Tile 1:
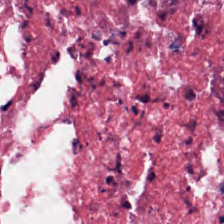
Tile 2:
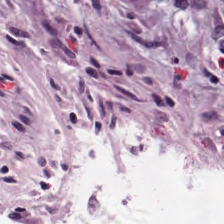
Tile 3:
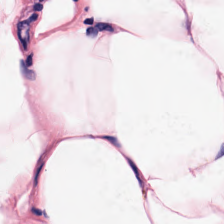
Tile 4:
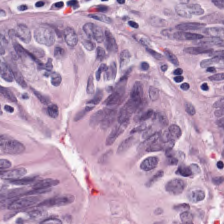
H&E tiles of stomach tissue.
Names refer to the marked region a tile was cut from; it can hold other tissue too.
Tile 1: debris.
Tile 2: stroma.
Tile 3: adipose tissue.
Tile 4: tumor epithelium.